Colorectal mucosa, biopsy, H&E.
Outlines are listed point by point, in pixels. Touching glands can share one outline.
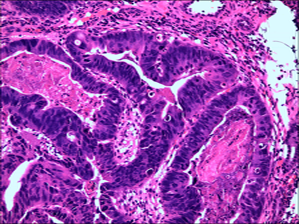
Tumor epithelium:
0,15 9,20 32,16 54,19 80,6 83,0 0,0
233,61 164,33 70,34 75,59 114,79 139,104 138,151 119,164 111,138 124,98 50,42 0,48 0,223 131,223 113,206 112,190 156,171 190,117 235,83
253,86 239,86 214,99 181,140 171,167 160,183 160,201 165,212 163,223 193,223 200,215 204,205 198,189 188,183 188,175 183,171 188,166 189,159 207,141 211,130 221,120 224,113 237,104 249,107 255,122 255,130 252,138 254,156 240,198 241,211 234,223 259,223 259,216 263,211 270,159 266,152 266,144 272,126 259,94
Diagnosis: colorectal adenocarcinoma.